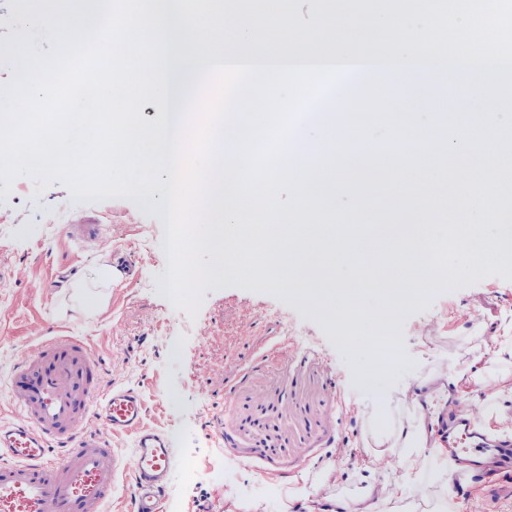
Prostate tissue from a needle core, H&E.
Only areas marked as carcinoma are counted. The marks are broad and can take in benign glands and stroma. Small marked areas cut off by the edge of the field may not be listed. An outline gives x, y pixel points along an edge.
No carcinoma. Benign prostate.